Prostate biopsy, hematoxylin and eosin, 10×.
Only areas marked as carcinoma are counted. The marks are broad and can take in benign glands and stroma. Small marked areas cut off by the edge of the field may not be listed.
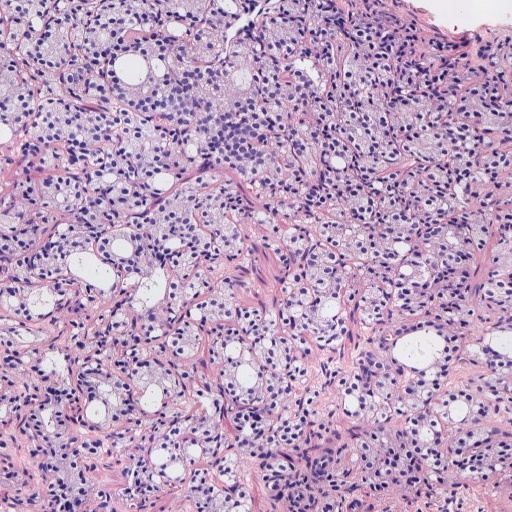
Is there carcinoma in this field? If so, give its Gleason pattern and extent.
Yes: adenocarcinoma, Gleason pattern 4.
Pattern 4 in nearly all of the tissue.
Cribriform pattern: absent.